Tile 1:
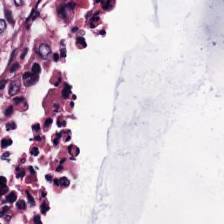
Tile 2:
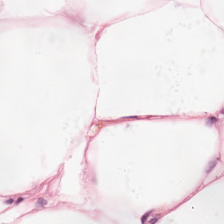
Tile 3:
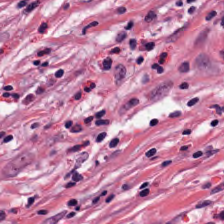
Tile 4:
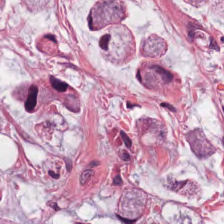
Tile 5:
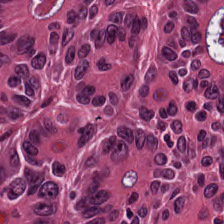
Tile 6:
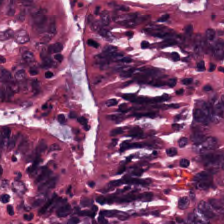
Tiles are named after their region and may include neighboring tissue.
Tiles from H&E slides of gastric cancer.
Tile 1: mucin.
Tile 2: adipose tissue.
Tile 3: stroma.
Tile 4: tumor epithelium.
Tile 5: tumor epithelium.
Tile 6: tumor epithelium.